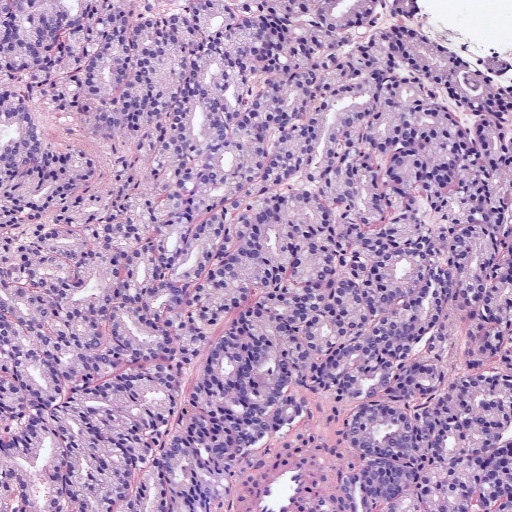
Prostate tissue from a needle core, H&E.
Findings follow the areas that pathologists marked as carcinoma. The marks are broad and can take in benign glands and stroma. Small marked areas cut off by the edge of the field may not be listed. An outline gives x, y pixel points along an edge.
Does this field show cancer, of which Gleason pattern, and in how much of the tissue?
Yes: adenocarcinoma, Gleason pattern 4.
Pattern 4 in nearly all of the tissue.
Pattern 4:
(0, 0) (0, 511) (511, 511) (511, 48) (422, 0)